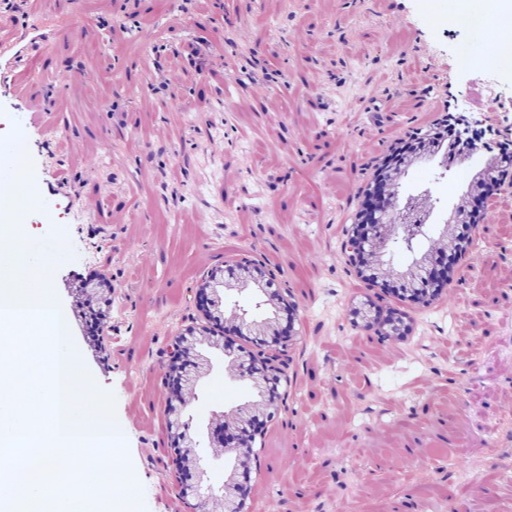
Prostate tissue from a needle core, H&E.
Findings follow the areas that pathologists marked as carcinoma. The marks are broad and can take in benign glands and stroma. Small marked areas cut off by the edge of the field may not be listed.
Benign prostatic tissue; no carcinoma.